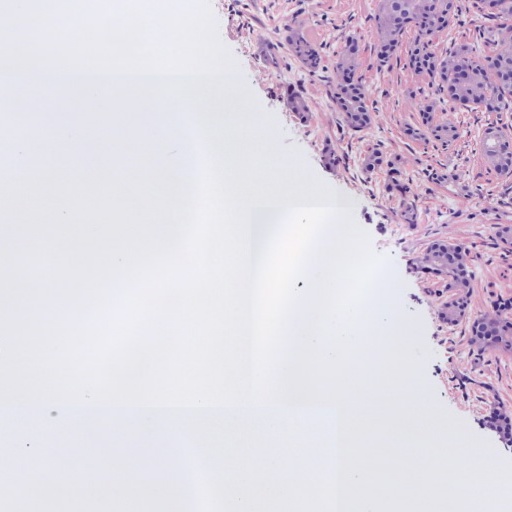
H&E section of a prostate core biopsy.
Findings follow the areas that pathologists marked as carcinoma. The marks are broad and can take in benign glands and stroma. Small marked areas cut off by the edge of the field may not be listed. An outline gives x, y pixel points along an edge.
Prostatic adenocarcinoma, Gleason pattern 4 in about 85% of the tissue.
Pattern 4:
(250, 0) (254, 58) (363, 154) (438, 286) (442, 359) (511, 447) (511, 0)